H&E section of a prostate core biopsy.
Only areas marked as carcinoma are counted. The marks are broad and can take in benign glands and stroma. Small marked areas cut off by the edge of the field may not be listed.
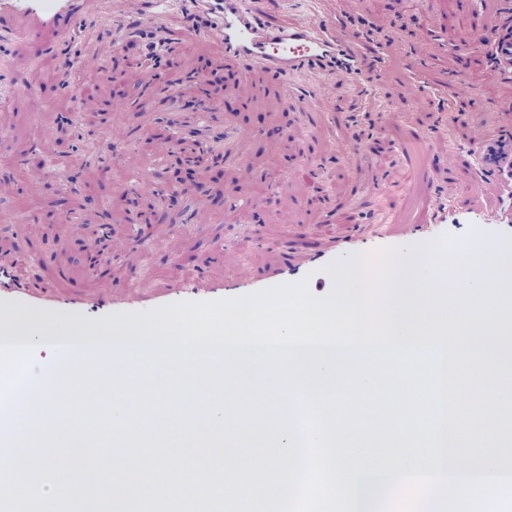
Benign prostatic tissue; no carcinoma.